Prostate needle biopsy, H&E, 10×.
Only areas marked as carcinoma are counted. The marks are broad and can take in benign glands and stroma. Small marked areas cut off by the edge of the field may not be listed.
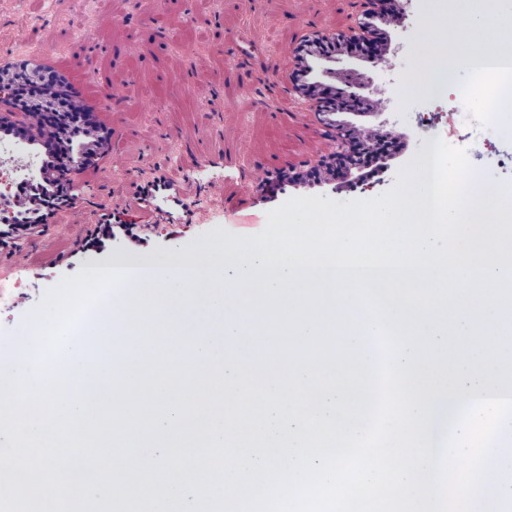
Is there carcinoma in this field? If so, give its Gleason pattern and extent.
No carcinoma. Benign prostate.